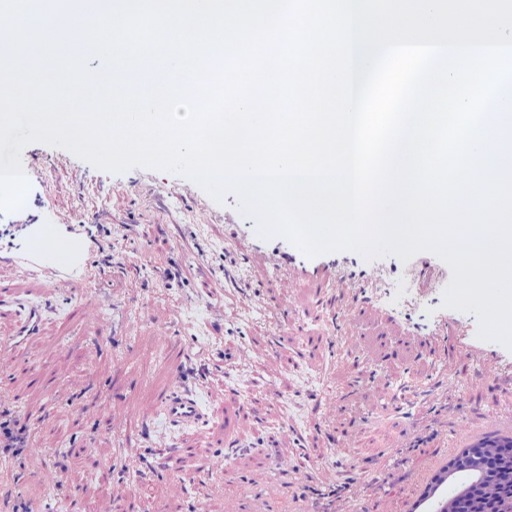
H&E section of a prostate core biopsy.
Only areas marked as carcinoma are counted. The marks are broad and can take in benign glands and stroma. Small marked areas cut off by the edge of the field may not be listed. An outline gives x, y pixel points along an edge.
Prostatic adenocarcinoma, Gleason pattern 4 in under 5% of the tissue.
Cribriform pattern: absent.
Pattern 4:
(511, 434) (486, 437) (432, 463) (380, 511) (511, 511)